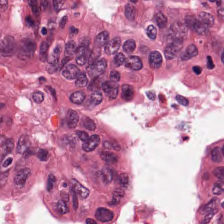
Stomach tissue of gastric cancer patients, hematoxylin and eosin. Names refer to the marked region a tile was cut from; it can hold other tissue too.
Tumor epithelium.